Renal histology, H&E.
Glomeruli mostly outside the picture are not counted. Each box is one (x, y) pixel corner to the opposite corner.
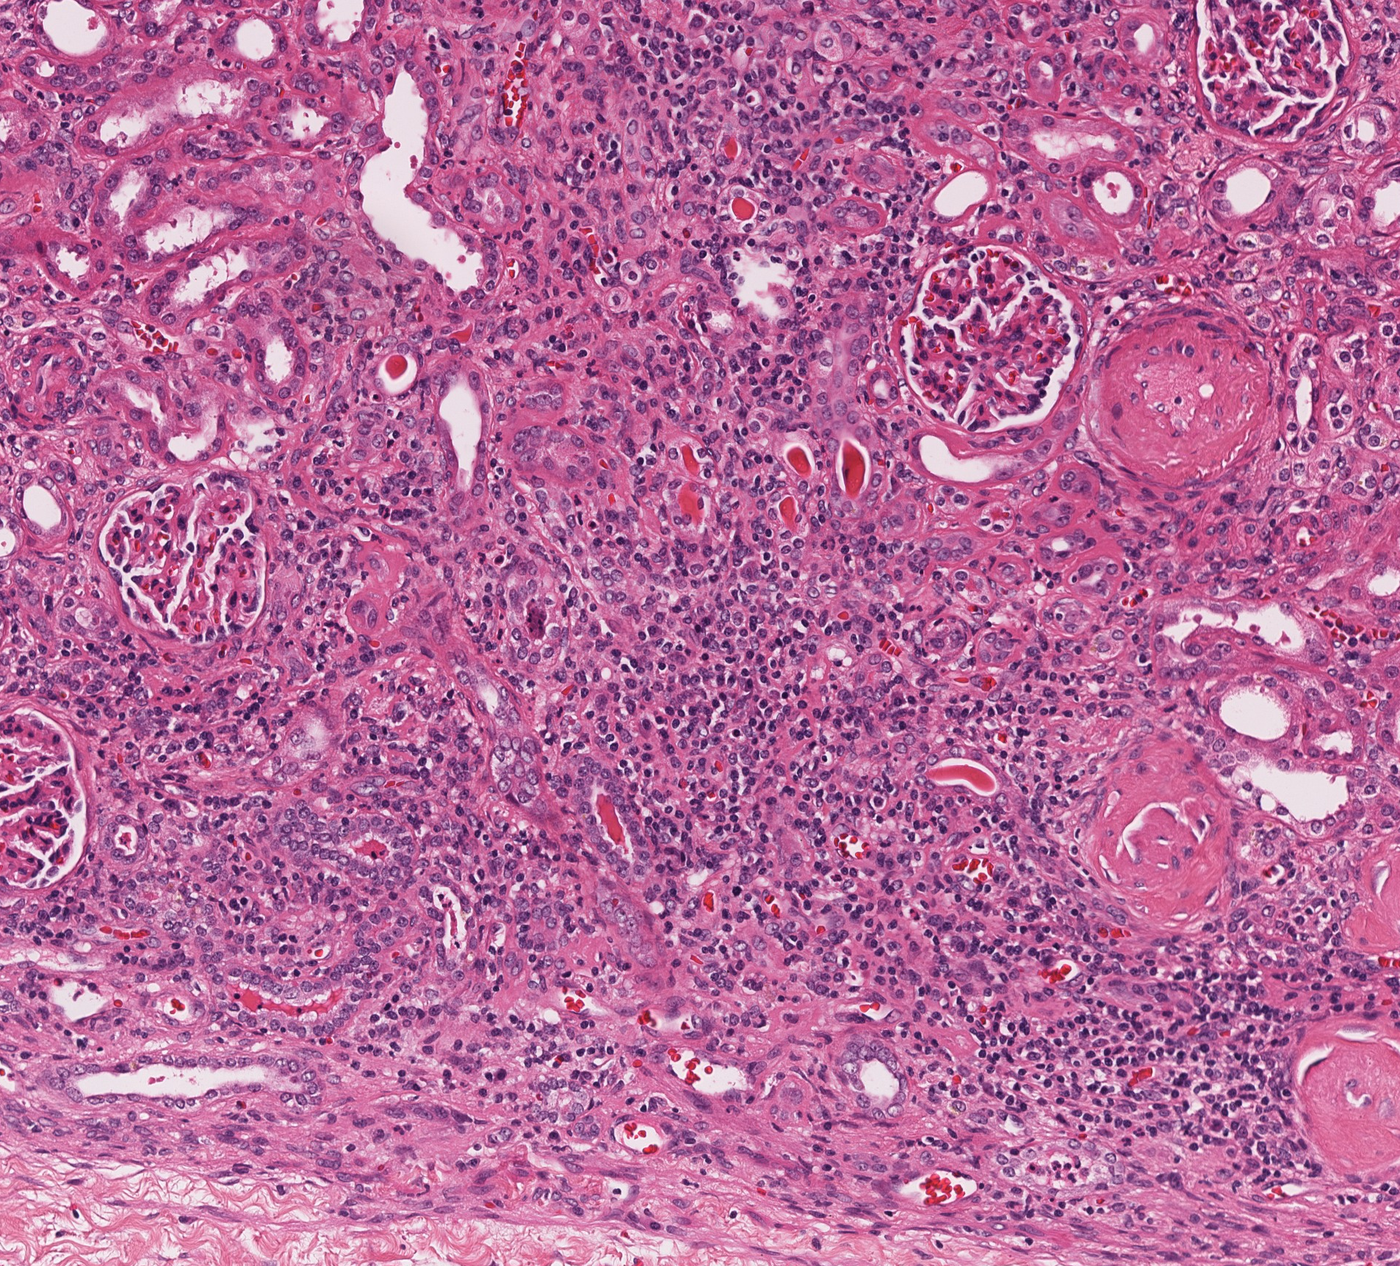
7 glomeruli: 4 non-sclerosed and 3 sclerotic.
Non-sclerosed:
- (0, 694) to (105, 899) (cut by the edge)
- (89, 465) to (274, 655)
- (889, 241) to (1093, 438)
- (1182, 0) to (1374, 160) (cut by the edge)
Sclerotic:
- (1085, 728) to (1242, 933)
- (1098, 295) to (1291, 486)
- (1277, 1018) to (1399, 1195) (cut by the edge)